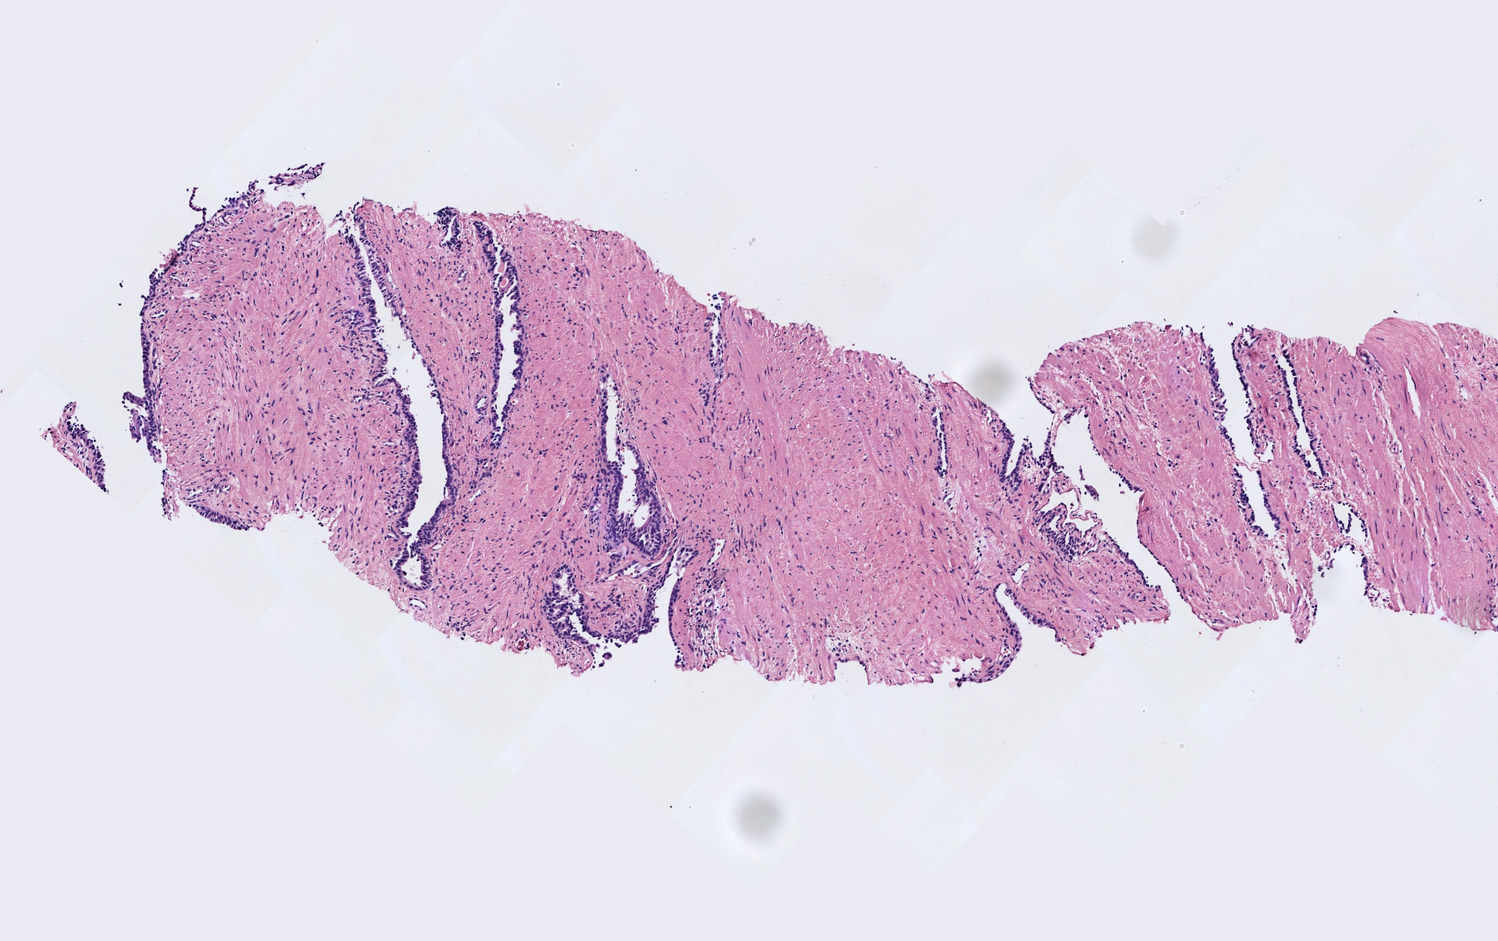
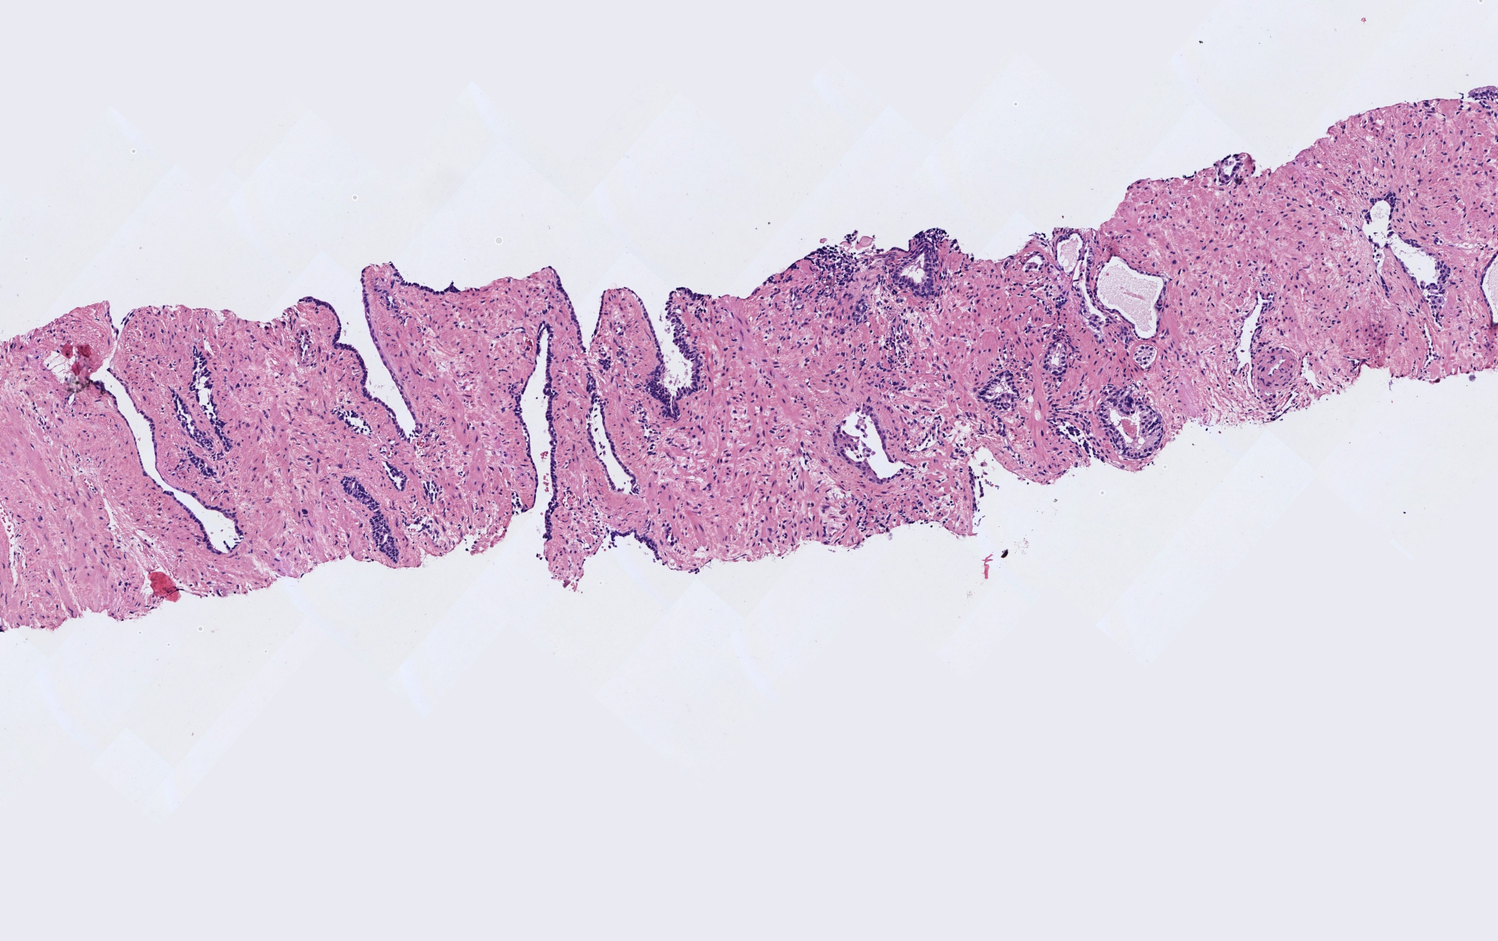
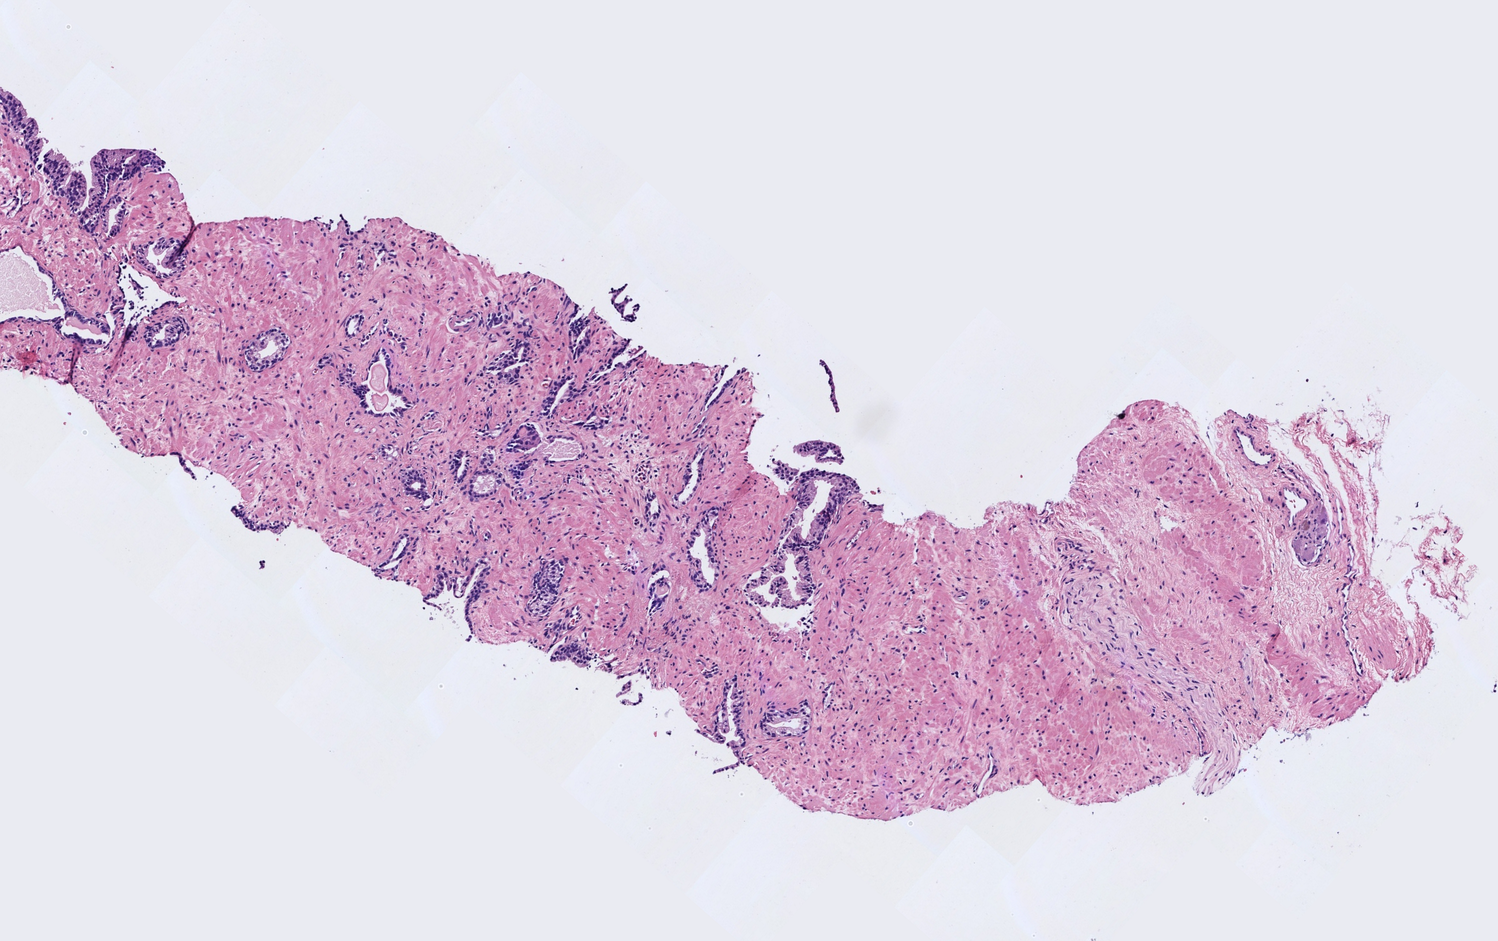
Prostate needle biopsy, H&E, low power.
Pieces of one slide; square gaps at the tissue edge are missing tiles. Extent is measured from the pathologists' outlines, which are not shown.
Benign prostatic tissue; no carcinoma.